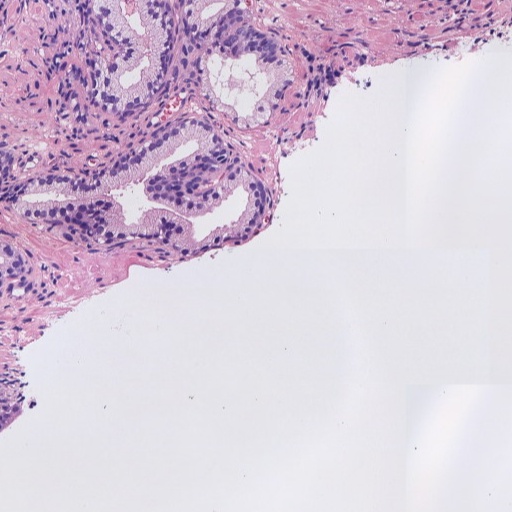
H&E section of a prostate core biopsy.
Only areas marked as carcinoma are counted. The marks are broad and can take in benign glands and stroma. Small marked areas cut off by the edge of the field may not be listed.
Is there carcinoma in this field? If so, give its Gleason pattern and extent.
Benign prostatic tissue; no carcinoma.